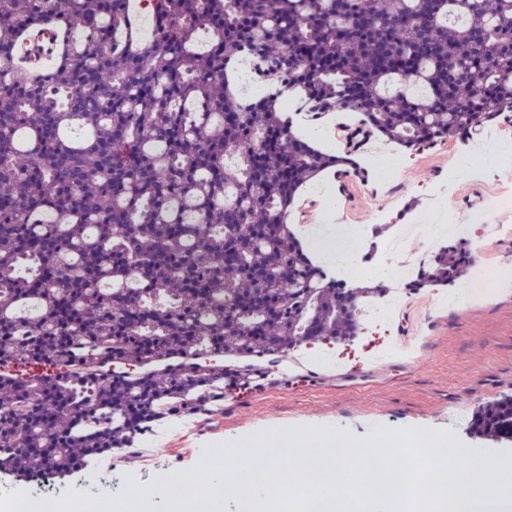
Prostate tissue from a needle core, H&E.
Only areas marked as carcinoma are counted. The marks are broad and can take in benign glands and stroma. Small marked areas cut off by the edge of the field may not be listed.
Adenocarcinoma of the prostate, Gleason pattern 4 in about 80% of the tissue.
There is a cribriform component.